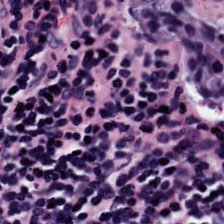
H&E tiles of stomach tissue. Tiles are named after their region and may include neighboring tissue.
Tissue type: lymphocyte aggregate.
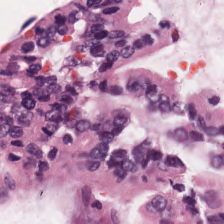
Tissue type: tumor epithelium.
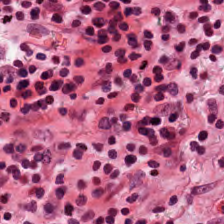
Tissue type: lymphocyte aggregate.
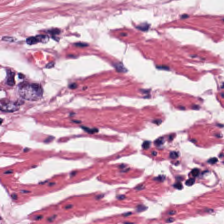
Tissue type: smooth muscle.
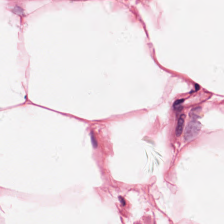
Tissue type: adipose tissue.
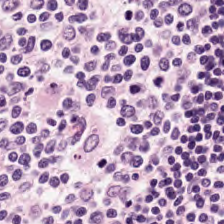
Tissue type: lymphocyte aggregate.